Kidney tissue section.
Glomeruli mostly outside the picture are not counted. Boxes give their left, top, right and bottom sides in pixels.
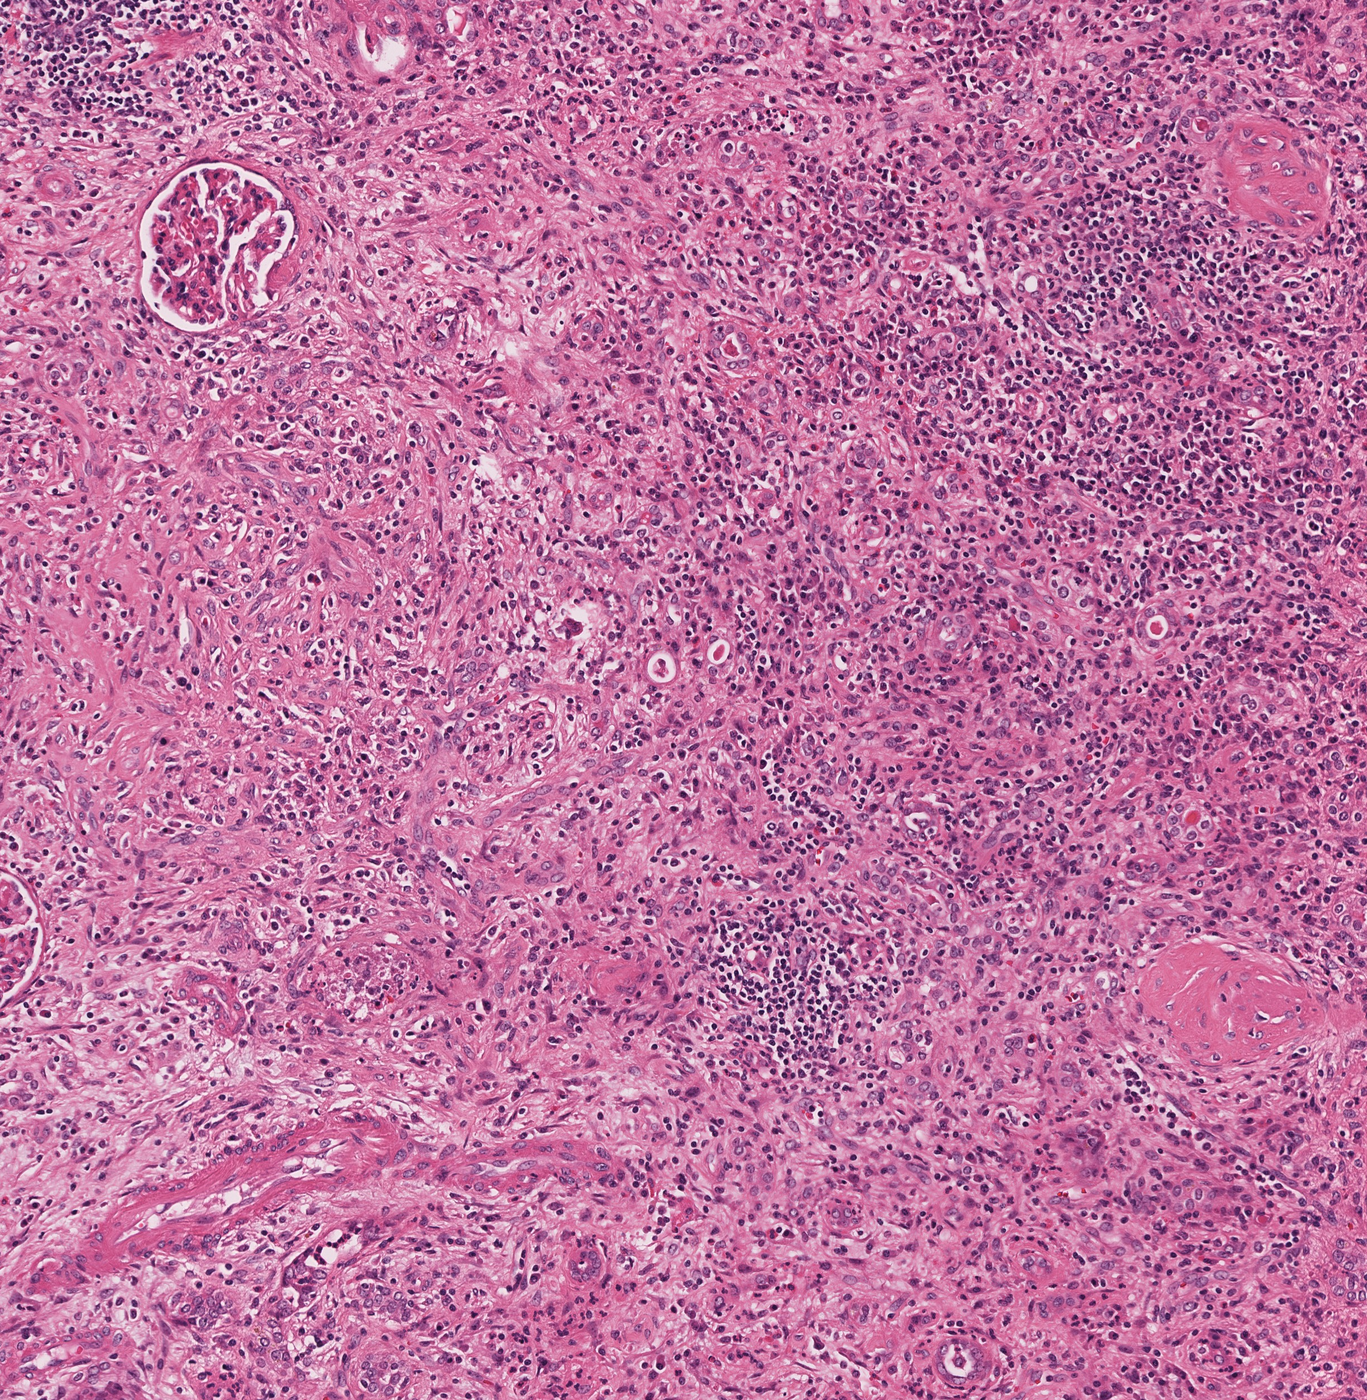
4 glomeruli: 2 non-sclerosed and 2 sclerotic.
Non-sclerosed:
- left=0, top=852, right=54, bottom=1019 (cut by the edge)
- left=128, top=146, right=312, bottom=341
Sclerotic:
- left=1138, top=942, right=1332, bottom=1078
- left=1215, top=121, right=1330, bottom=246